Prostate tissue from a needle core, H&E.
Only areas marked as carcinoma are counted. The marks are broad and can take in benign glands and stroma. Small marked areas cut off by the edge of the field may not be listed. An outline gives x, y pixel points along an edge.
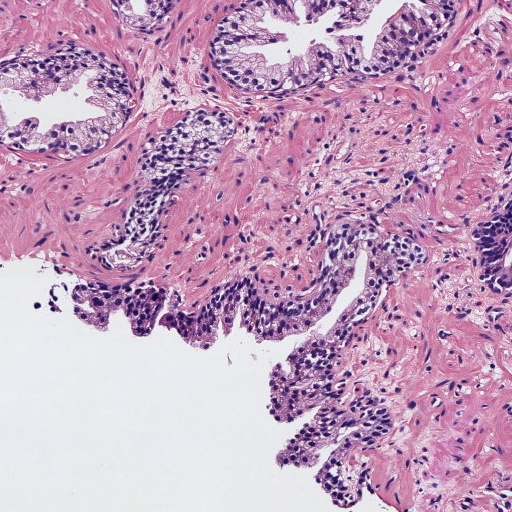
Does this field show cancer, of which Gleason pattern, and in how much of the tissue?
Benign prostatic tissue; no carcinoma.